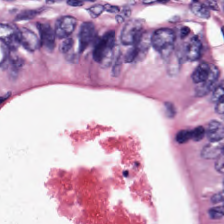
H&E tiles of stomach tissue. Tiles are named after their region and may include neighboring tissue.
Tissue type: tumor epithelium.